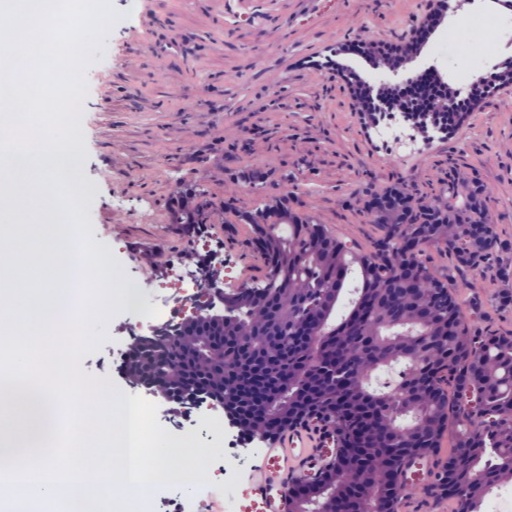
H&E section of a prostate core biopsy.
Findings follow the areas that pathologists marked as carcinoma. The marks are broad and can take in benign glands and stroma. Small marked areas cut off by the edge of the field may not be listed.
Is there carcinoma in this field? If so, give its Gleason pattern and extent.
Yes: adenocarcinoma, Gleason pattern 4.
Pattern 4 in about 50% of the tissue.
Cribriform glands are present.